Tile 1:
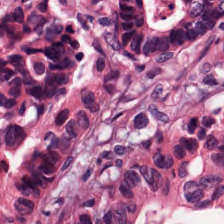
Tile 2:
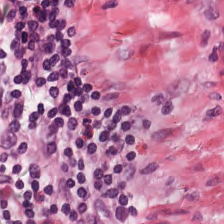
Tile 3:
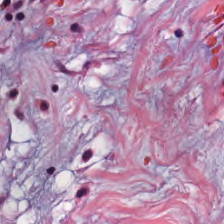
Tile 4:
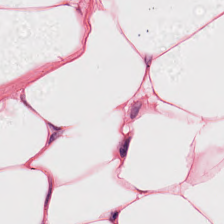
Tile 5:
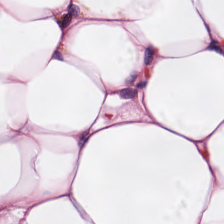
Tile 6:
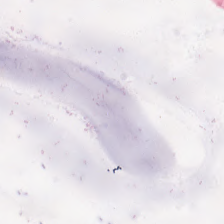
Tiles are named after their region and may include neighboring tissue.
Gastric cancer specimens, H&E, small tiles scanned at 20×.
Tile 1: tumor epithelium.
Tile 2: lymphocyte aggregate.
Tile 3: mucin.
Tile 4: adipose tissue.
Tile 5: adipose tissue.
Tile 6: mucin.